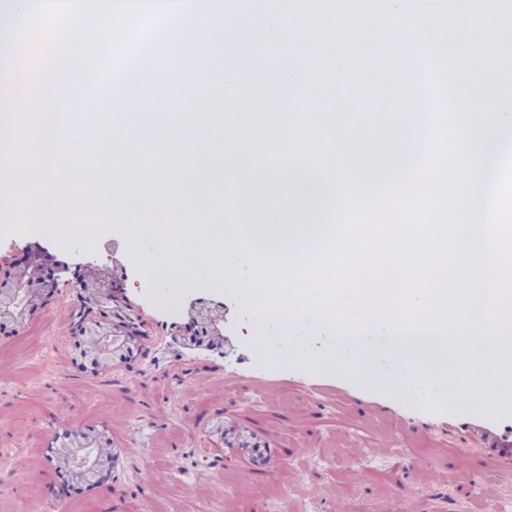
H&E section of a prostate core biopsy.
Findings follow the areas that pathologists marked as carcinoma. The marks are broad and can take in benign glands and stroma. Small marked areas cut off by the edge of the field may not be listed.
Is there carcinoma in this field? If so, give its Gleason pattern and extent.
Yes: adenocarcinoma of the prostate, Gleason pattern 3.
Pattern 3 in about 30% of the tissue.